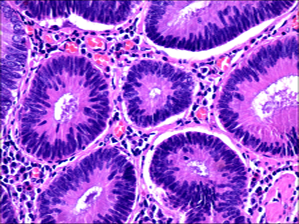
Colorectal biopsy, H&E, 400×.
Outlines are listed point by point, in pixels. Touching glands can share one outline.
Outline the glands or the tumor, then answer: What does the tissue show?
Epithelium:
5,0 0,0 0,124 19,88 26,55 23,22
0,185 0,223 16,223 12,215 11,201 5,188
16,1 16,3 23,8 29,16 38,19 56,18 62,16 65,11 71,11 85,19 118,24 128,19 131,16 132,11 140,2 140,0
87,58 48,58 37,67 19,114 20,139 33,155 65,161 105,127 106,84
131,165 110,148 59,171 42,193 41,223 124,223 135,191
188,74 160,62 142,60 132,66 123,87 131,119 145,126 183,110 191,101 193,87
146,33 165,47 208,49 280,14 294,0 152,0
156,147 151,179 165,190 172,205 186,212 185,223 245,223 237,206 246,199 247,182 233,150 201,132 178,133
298,35 264,44 218,95 224,128 266,156 298,155
Low-grade dysplasia (intraepithelial neoplasia).